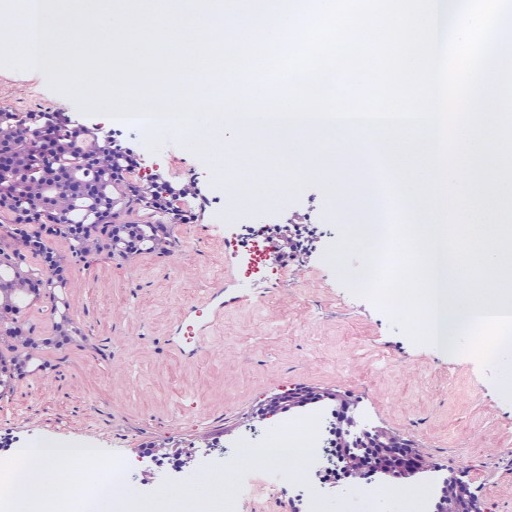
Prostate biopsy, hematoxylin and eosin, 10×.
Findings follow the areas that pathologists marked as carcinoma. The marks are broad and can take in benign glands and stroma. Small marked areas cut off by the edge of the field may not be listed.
Prostatic adenocarcinoma, Gleason pattern 4 in about 40% of the tissue.
There is a cribriform component.